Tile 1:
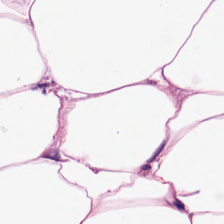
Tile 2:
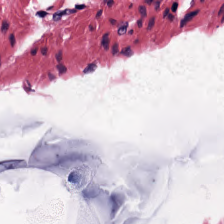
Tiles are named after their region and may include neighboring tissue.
H&E tiles of stomach tissue.
Tile 1: adipose tissue.
Tile 2: mucus.